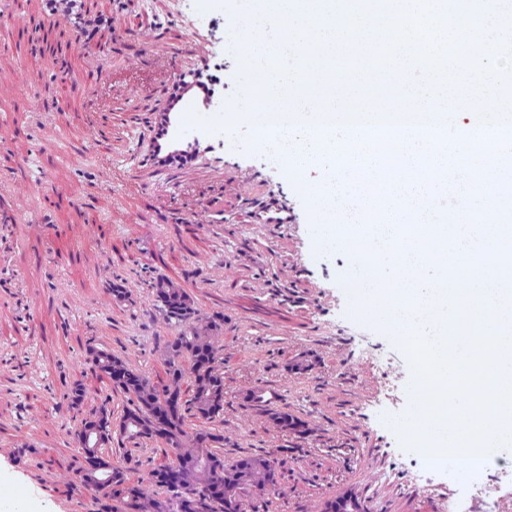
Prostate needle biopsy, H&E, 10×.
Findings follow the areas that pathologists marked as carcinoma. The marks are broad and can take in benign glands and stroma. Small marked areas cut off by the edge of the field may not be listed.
Adenocarcinoma, Gleason pattern 4 in about 30% of the tissue.